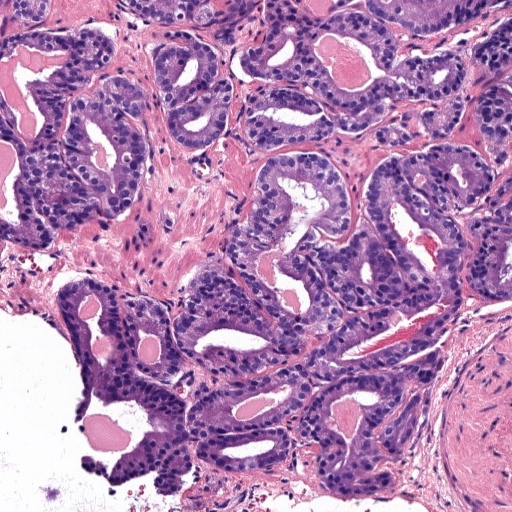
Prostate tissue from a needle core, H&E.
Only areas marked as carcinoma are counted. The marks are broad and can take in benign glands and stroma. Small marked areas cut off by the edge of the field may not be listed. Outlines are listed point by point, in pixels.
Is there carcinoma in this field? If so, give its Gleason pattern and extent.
Yes: adenocarcinoma of the prostate, Gleason patterns 3 and 4.
Pattern 3 in about 30% and pattern 4 in about 20% of the tissue.
Pattern 3:
292,148 256,168 243,213 221,232 221,270 195,273 172,320 157,301 126,297 123,339 151,382 198,367 219,384 184,416 184,432 200,442 194,456 230,475 275,467 293,444 280,424 298,410 296,437 320,446 320,491 370,499 394,483 373,473 404,396 393,370 427,349 458,309 466,239 410,188 403,156 379,167 366,217 354,218 340,168 322,152
Pattern 4:
94,26 0,38 0,258 41,251 27,248 54,238 50,247 60,231 97,215 118,218 138,195 145,144 134,122 146,117 147,95 123,74 106,76 92,97 82,92 114,57
239,57 254,82 289,82 307,89 341,138 338,132 363,134 383,125 404,102 453,94 466,75 465,59 456,51 403,58 395,29 412,36 442,34 507,0 258,0 264,36